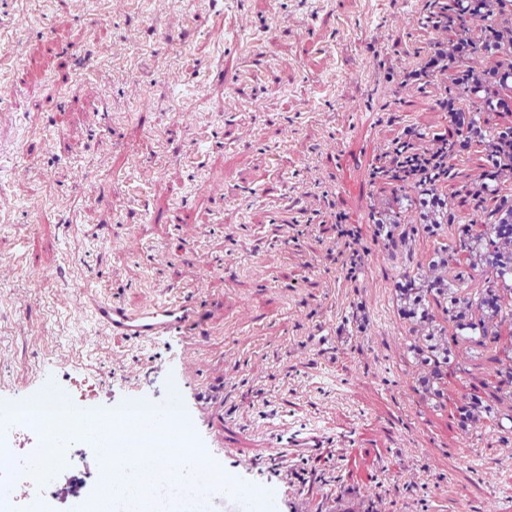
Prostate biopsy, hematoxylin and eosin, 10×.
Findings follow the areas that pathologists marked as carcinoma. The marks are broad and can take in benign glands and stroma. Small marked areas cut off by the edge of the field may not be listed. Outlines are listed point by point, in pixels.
Diagnosis: adenocarcinoma
Gleason pattern 4: about 20% of the tissue
Cribriform pattern: absent.
Pattern 4:
(505, 69) (452, 82) (414, 120) (379, 140) (364, 175) (366, 226) (400, 388) (418, 417) (457, 432) (511, 432)